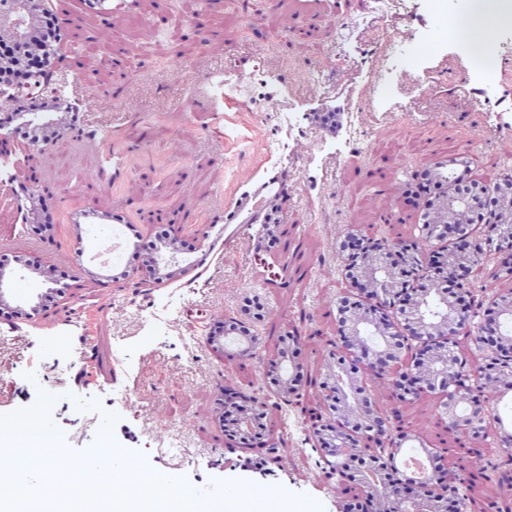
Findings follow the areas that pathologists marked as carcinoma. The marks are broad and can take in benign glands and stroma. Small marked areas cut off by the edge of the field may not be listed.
H&E section of a prostate core biopsy.
Prostatic adenocarcinoma, Gleason pattern 3 in about 30% of the tissue.